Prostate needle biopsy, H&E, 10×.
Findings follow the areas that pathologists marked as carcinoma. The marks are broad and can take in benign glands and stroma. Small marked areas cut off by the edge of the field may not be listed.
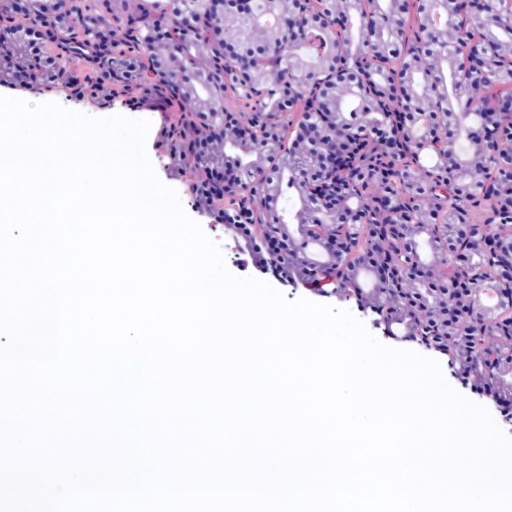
Prostatic adenocarcinoma, Gleason pattern 4 in about 90% of the tissue.